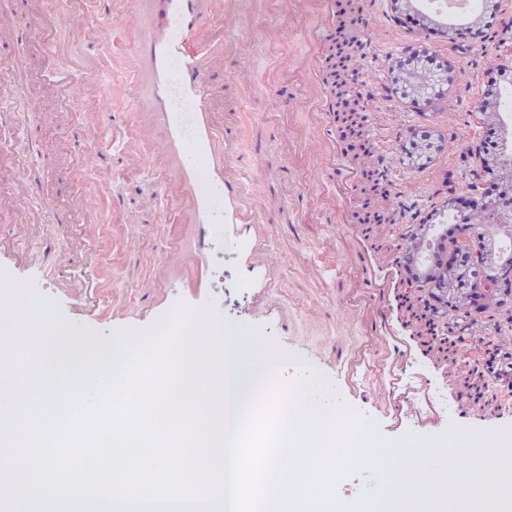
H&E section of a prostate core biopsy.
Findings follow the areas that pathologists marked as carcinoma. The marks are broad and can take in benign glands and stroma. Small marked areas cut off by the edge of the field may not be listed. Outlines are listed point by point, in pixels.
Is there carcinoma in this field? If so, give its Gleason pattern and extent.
Yes: adenocarcinoma of the prostate, Gleason pattern 3.
Pattern 3 in about 20% of the tissue.
Pattern 3:
(386, 0) (389, 19) (398, 28) (410, 27) (416, 38) (381, 72) (384, 93) (404, 106) (411, 120) (411, 132) (394, 157) (398, 167) (416, 176) (431, 172) (446, 143) (440, 125) (445, 104) (453, 96) (476, 104) (476, 142) (458, 156) (450, 182) (415, 224) (398, 271) (404, 287) (428, 293) (427, 319) (447, 342) (471, 331) (472, 304) (484, 281) (486, 297) (499, 314) (488, 349) (488, 376) (496, 389) (511, 390) (511, 118) (503, 114) (511, 59) (497, 62) (478, 86) (455, 87) (451, 43) (477, 39) (501, 23) (502, 0) (479, 0) (478, 5) (471, 0)